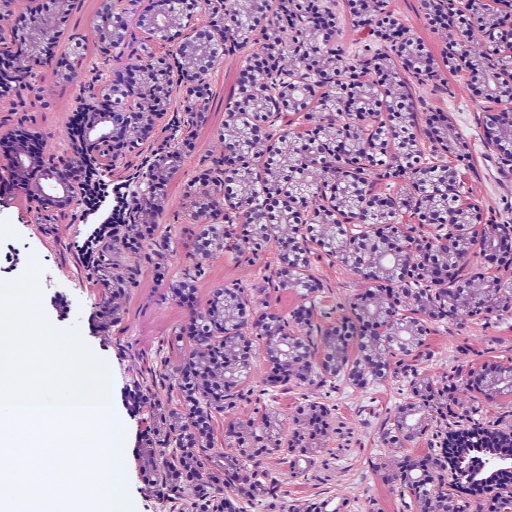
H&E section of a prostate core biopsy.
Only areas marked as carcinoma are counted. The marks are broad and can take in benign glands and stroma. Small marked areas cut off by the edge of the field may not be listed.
Adenocarcinoma of the prostate, Gleason pattern 4 in about 45% and pattern 3 in about 15% of the tissue.
Cribriform pattern: absent.